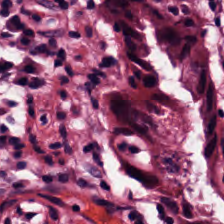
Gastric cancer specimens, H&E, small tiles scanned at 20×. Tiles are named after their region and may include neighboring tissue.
Tumor epithelium.
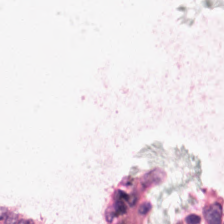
Mucus.
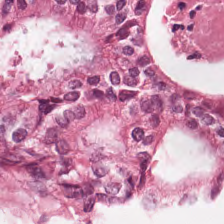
Tumor epithelium.
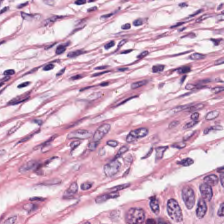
Stroma.